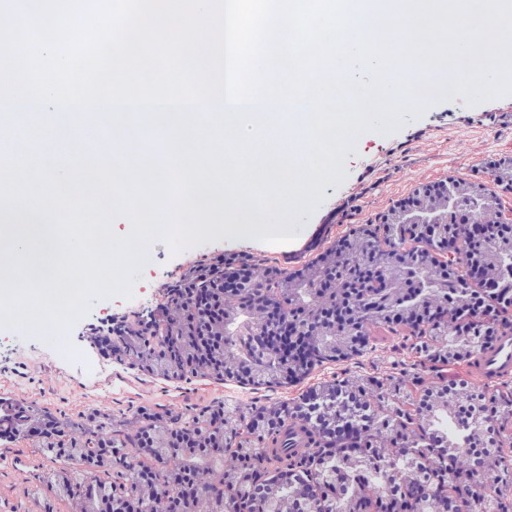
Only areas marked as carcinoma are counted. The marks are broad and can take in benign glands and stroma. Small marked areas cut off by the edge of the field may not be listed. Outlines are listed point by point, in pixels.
Prostate tissue from a needle core, H&E.
Prostatic adenocarcinoma, Gleason pattern 4 in about 85% of the tissue.
Cribriform pattern: absent.
Pattern 4:
511,145 296,247 211,259 121,311 93,347 98,371 258,403 110,401 66,420 34,456 46,507 511,511